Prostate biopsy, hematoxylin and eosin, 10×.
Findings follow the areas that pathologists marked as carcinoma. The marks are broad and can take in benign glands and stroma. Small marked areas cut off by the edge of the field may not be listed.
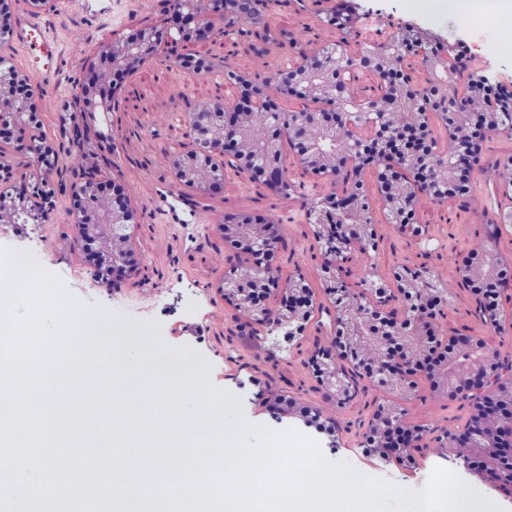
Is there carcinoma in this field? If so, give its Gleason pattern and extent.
Yes: prostatic adenocarcinoma, Gleason pattern 4.
Pattern 4 in nearly all of the tissue.
No cribriform glands.